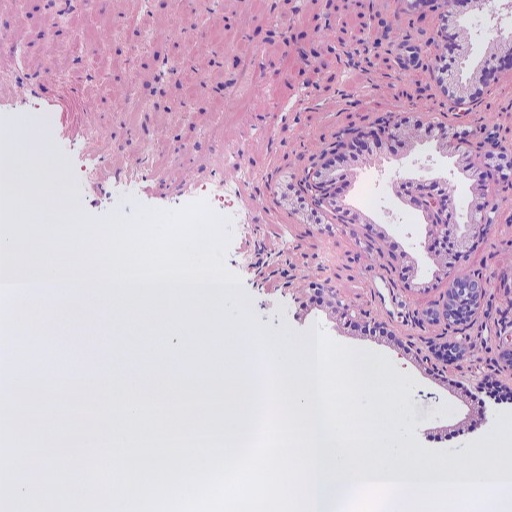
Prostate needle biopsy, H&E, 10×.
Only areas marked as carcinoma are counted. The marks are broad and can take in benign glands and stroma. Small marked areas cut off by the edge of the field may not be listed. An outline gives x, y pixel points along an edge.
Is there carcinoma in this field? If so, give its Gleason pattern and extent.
No carcinoma. Benign prostate.